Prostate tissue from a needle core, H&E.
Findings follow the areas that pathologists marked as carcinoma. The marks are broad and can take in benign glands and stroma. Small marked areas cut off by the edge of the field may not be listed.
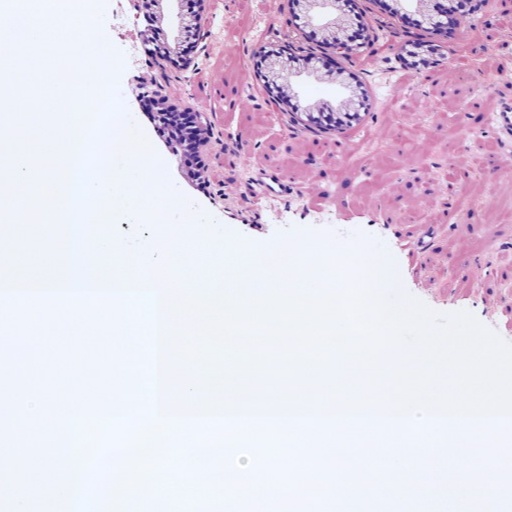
No carcinoma. Benign prostate.